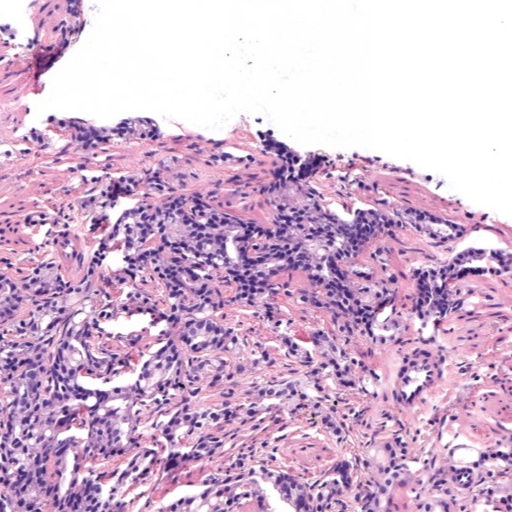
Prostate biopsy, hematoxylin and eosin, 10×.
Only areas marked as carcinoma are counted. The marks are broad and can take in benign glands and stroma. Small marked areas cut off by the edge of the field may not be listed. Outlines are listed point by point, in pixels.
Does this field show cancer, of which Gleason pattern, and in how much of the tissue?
Yes: prostatic adenocarcinoma, Gleason pattern 4.
Pattern 4 in about 10% of the tissue.
Pattern 4:
150,217 156,246 211,263 233,288 234,306 251,306 265,299 270,279 292,271 305,274 314,296 350,319 369,319 374,308 356,299 339,282 335,264 357,258 379,235 381,238 408,228 401,216 383,207 368,207 341,219 330,207 309,197 278,203 277,217 266,224 241,219 187,190 165,197 153,207